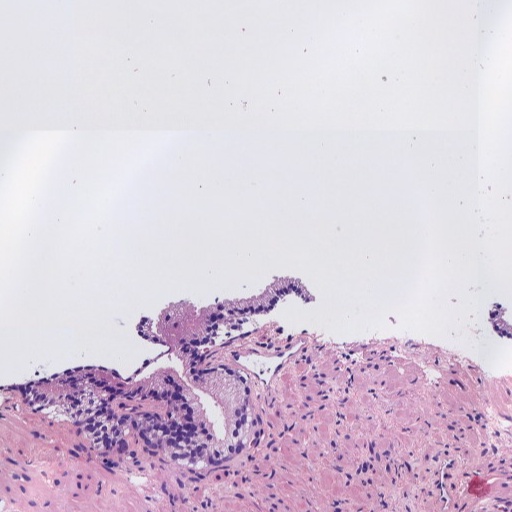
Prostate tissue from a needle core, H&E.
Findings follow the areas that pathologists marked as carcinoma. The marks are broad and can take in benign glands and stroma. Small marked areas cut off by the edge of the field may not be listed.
No carcinoma. Benign prostate.